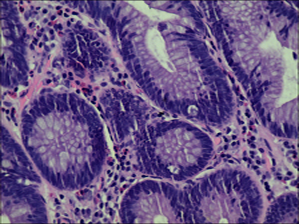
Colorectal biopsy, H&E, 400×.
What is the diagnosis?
Low-grade dysplasia (intraepithelial neoplasia).